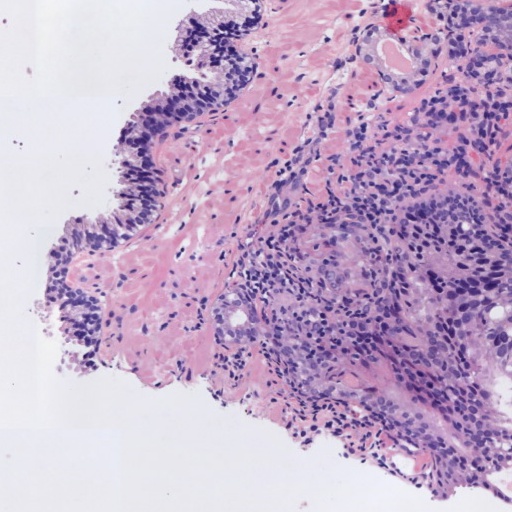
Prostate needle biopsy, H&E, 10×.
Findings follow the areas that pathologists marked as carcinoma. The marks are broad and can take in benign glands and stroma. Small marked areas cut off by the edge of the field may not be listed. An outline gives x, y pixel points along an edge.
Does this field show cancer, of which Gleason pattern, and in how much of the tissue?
Yes: adenocarcinoma of the prostate, Gleason pattern 3.
Pattern 3 in about 5% of the tissue.
Pattern 3:
(363, 29) (369, 64) (397, 92) (415, 94) (437, 79) (442, 62) (467, 60) (462, 73) (473, 86) (494, 81) (511, 95) (511, 0) (495, 13) (477, 0) (431, 0) (442, 30) (418, 40) (389, 27)